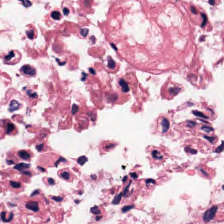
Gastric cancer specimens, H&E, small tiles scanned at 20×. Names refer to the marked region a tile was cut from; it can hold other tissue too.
Tissue type: debris.
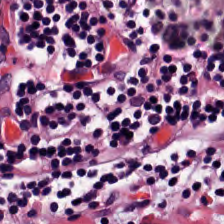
Tissue type: lymphocyte aggregate.